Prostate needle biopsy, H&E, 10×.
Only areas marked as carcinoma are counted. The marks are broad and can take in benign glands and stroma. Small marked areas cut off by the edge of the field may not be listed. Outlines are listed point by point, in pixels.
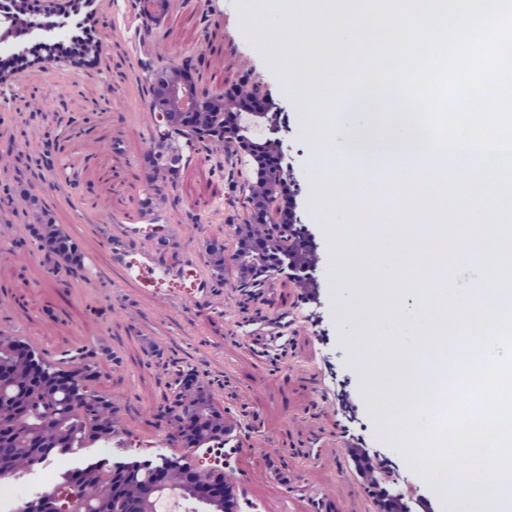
Diagnosis: adenocarcinoma
Gleason pattern 4: about 25% of the tissue
Gleason pattern 5: about 5% of the tissue
There is a cribriform component.
Pattern 4:
(0, 323) (0, 482) (51, 470) (56, 458) (82, 457) (6, 511) (243, 511) (238, 488) (212, 464) (138, 439) (119, 424) (89, 369) (56, 359) (35, 335)
(135, 0) (127, 22) (127, 35) (129, 37) (158, 37) (164, 35) (166, 29) (169, 28) (169, 15) (173, 0)
(157, 67) (151, 92) (163, 120) (171, 127) (161, 131) (145, 152) (148, 183) (163, 187) (181, 174) (191, 159) (190, 135) (194, 130) (205, 127) (222, 135) (227, 145) (225, 196) (229, 214) (225, 223) (232, 232) (229, 258) (235, 268) (236, 289) (232, 292) (238, 294) (259, 280) (280, 276) (296, 291) (300, 303) (318, 303) (318, 239) (301, 220) (296, 190) (285, 173) (282, 148) (278, 143) (254, 142) (242, 134) (239, 113) (267, 112) (272, 106) (266, 92) (247, 87) (254, 67) (242, 70) (223, 91) (208, 96) (196, 85) (193, 57)
Pattern 5:
(17, 185) (17, 195) (42, 226) (43, 236) (39, 235) (37, 229) (27, 219) (22, 220) (25, 231) (39, 242) (43, 250) (49, 252) (68, 267) (80, 272) (86, 271) (86, 257) (82, 248) (72, 234) (57, 219) (48, 200) (35, 186)
(196, 365) (186, 372) (170, 403) (161, 412) (155, 413) (151, 420) (144, 421) (151, 430) (165, 430) (164, 425) (170, 423) (175, 431) (168, 432) (167, 439) (185, 451) (206, 439) (224, 439) (234, 430) (233, 424) (219, 409) (211, 387) (200, 379)